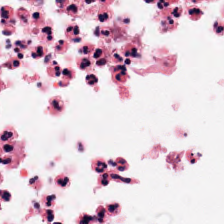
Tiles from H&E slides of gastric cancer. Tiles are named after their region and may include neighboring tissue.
Tissue class: debris.